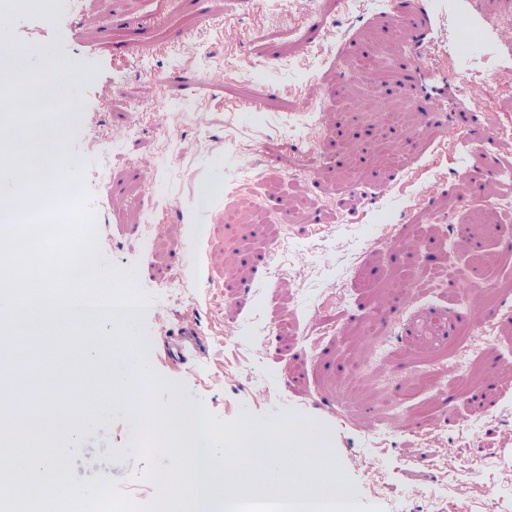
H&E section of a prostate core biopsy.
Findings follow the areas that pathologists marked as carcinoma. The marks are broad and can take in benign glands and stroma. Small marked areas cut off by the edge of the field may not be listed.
No carcinoma. Benign prostate.